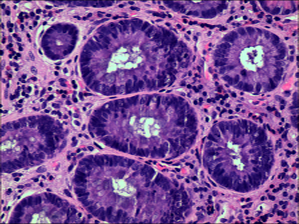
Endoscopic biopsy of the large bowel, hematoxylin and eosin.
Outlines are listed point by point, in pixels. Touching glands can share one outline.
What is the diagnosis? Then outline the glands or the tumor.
Low-grade intraepithelial neoplasia.
Epithelium:
67,131 48,116 30,116 0,128 0,171 11,172 19,166 31,165 35,159 63,147
84,218 67,203 48,193 45,200 30,197 17,205 10,223 84,223
73,26 57,24 46,31 42,37 41,46 47,56 53,59 62,58 72,49 76,40 76,29
47,0 52,1 56,6 63,3 66,3 69,6 78,6 79,5 82,6 106,6 110,5 113,0
80,161 83,166 77,168 75,191 99,219 107,218 114,223 177,223 187,214 191,200 183,188 148,165 106,155 91,155
185,44 162,27 139,19 110,23 84,45 82,75 91,88 103,94 169,85 175,78 175,63 186,55
194,112 181,97 133,96 105,103 94,112 88,130 107,145 135,155 181,153 196,134
164,0 175,11 201,17 213,17 226,8 225,0
218,122 208,136 203,165 223,186 239,191 257,187 266,179 271,165 270,141 250,121
239,28 226,35 215,50 215,65 238,89 258,94 273,88 282,73 282,44 267,31
259,0 263,8 272,14 278,12 286,14 298,9 298,0